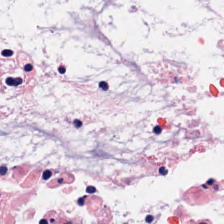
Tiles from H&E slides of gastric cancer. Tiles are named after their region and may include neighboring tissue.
Mucin.
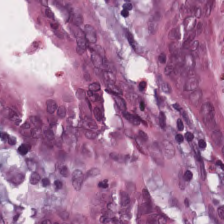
Tumor epithelium.
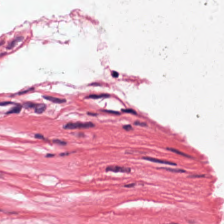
Smooth muscle.
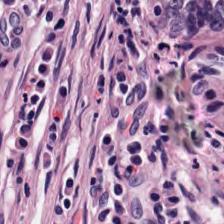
Stroma.